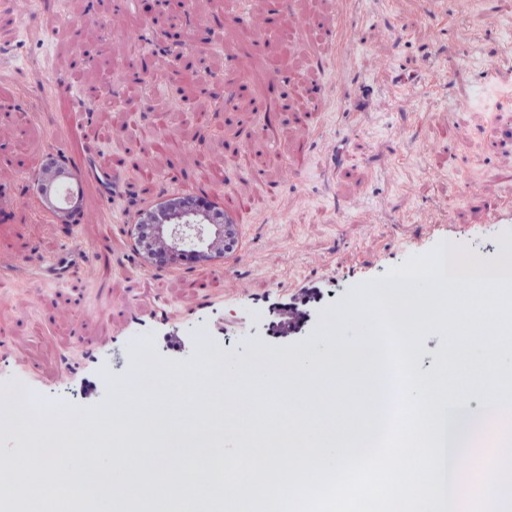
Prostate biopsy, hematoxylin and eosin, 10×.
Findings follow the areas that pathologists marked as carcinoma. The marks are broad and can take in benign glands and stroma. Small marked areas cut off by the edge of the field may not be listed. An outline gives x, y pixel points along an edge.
Diagnosis: adenocarcinoma of the prostate
Gleason pattern 3: about 5% of the tissue
Pattern 3:
111,111 107,110 99,118 95,128 86,136 85,142 78,153 58,153 40,159 34,168 34,172 32,172 31,184 25,191 0,192 0,230 7,223 8,199 12,201 38,199 53,217 52,219 63,226 70,227 72,230 82,232 89,223 90,218 89,196 97,199 96,195 91,195 85,191 83,170 93,142 101,128 111,117
114,201 114,208 133,215 134,231 150,250 184,270 213,268 223,263 239,243 238,216 227,197 218,193 170,192 143,204